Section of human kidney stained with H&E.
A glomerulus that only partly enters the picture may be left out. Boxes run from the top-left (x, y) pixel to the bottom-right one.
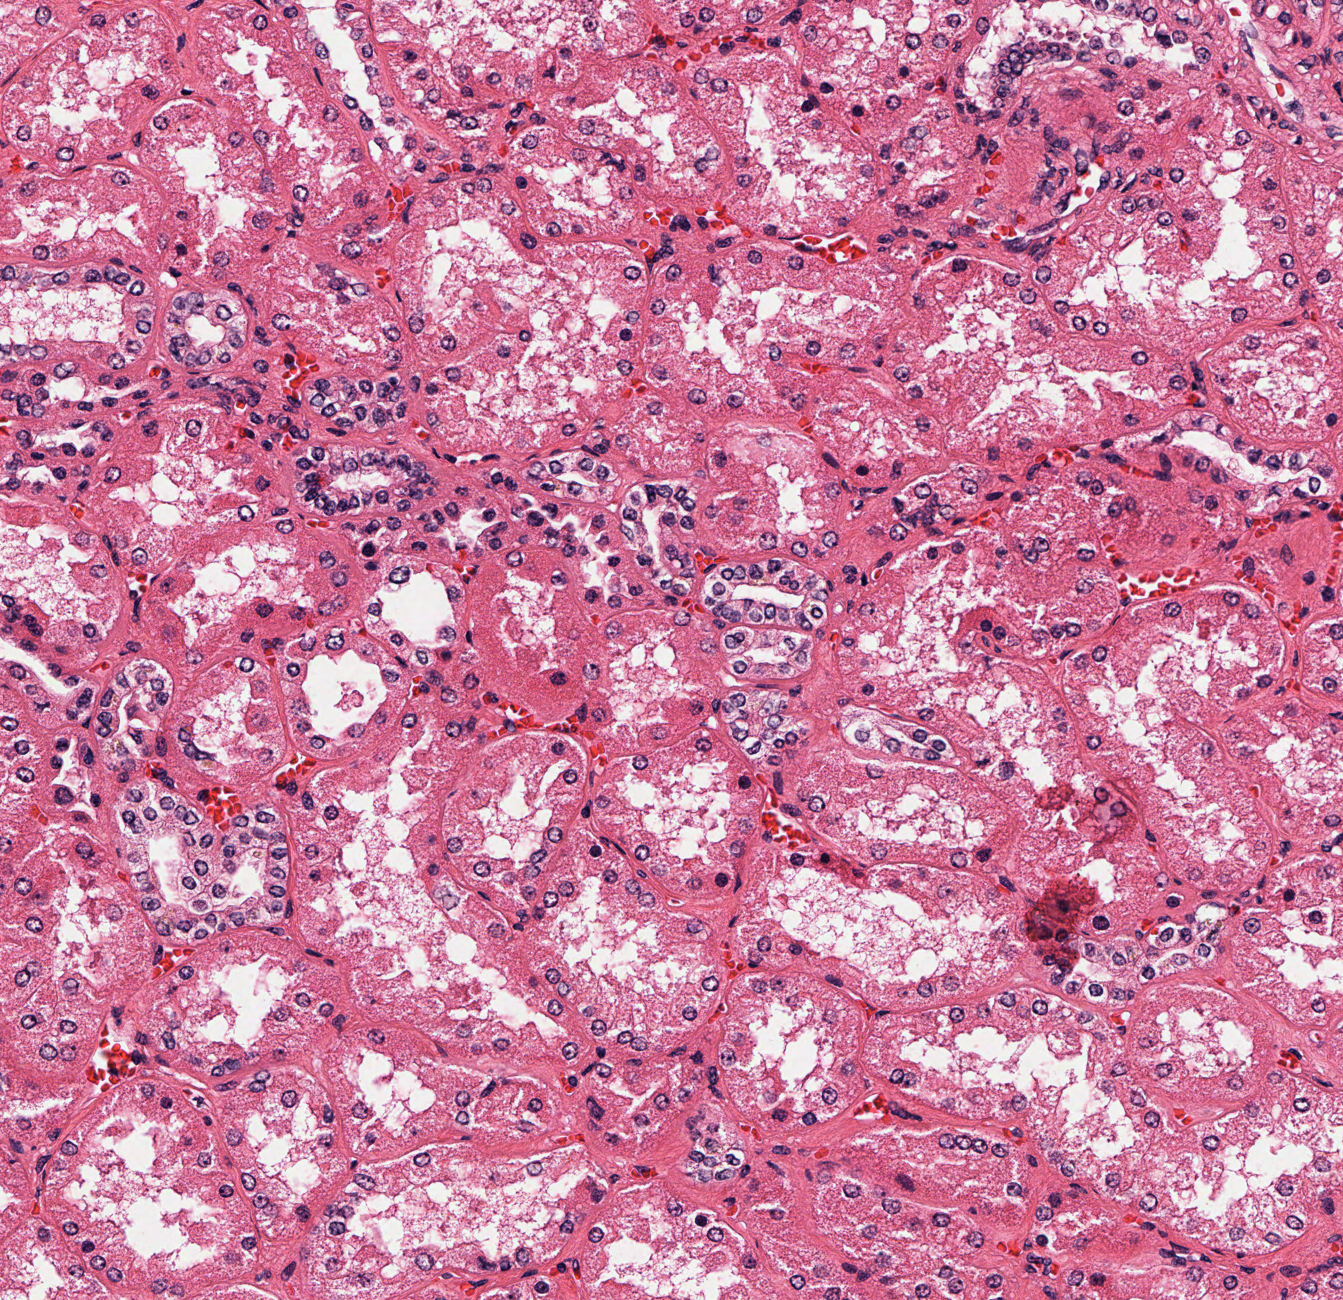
This field holds no glomerulus.